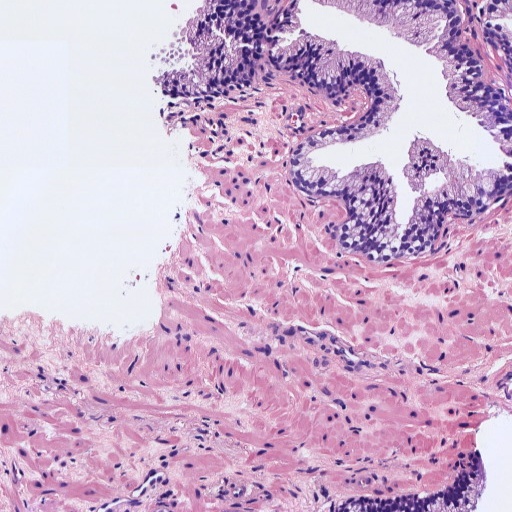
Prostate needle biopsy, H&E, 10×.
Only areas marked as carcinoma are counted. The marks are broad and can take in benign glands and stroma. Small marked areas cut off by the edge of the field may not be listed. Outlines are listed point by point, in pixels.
No carcinoma. Benign prostate.